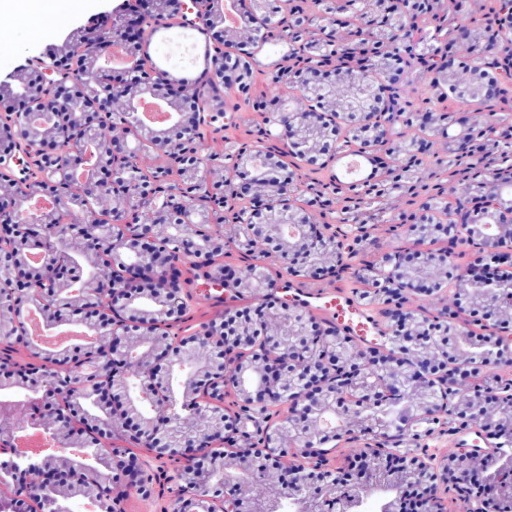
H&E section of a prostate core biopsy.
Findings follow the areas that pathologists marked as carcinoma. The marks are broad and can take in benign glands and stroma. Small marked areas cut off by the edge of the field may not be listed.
Prostatic adenocarcinoma, Gleason pattern 4 in nearly all of the tissue.